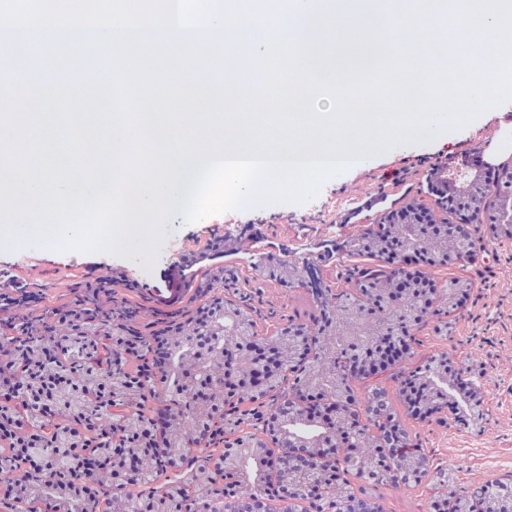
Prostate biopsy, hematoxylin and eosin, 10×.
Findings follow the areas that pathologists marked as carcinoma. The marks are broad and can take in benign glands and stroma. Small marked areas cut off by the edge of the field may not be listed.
Adenocarcinoma of the prostate, Gleason pattern 4 in nearly all of the tissue.